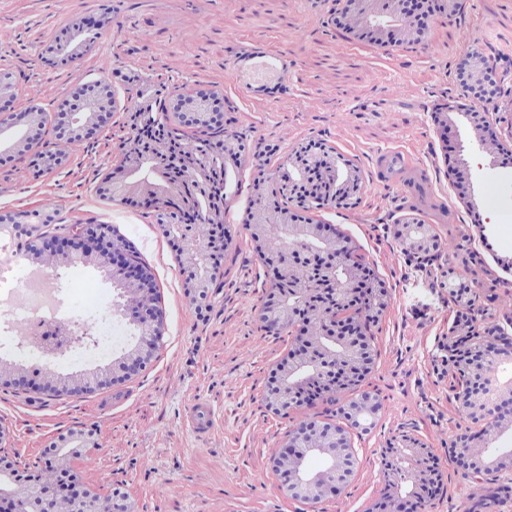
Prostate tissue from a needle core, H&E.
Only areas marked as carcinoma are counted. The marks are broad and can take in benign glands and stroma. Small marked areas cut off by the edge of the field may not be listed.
Prostatic adenocarcinoma, Gleason pattern 4 in about 80% of the tissue.
No cribriform glands.